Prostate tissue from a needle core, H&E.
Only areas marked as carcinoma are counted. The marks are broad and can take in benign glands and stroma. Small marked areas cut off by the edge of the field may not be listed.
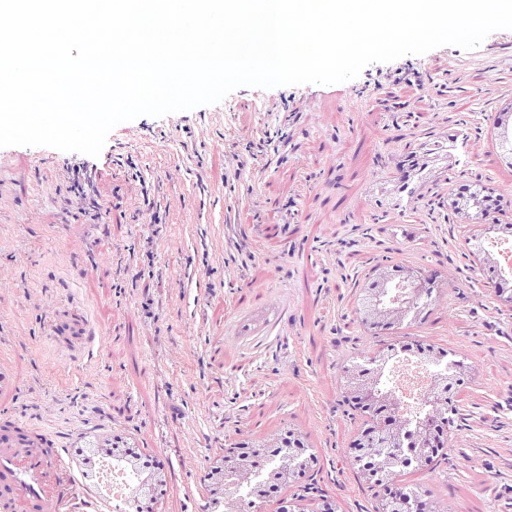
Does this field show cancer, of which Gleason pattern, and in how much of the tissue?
Yes: adenocarcinoma, Gleason pattern 3.
Pattern 3 in about 40% of the tissue.